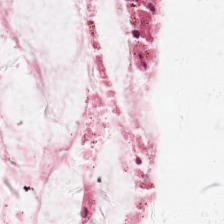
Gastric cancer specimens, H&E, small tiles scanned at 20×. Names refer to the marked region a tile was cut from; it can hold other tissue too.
Region of mucus.
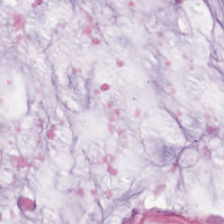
Region of mucus.
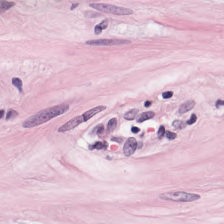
Region of muscle.
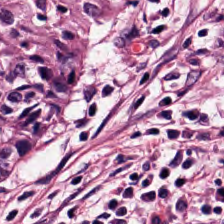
Region of stroma.
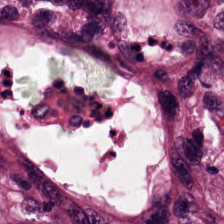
Region of tumor epithelium.
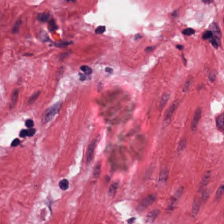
Region of muscle.